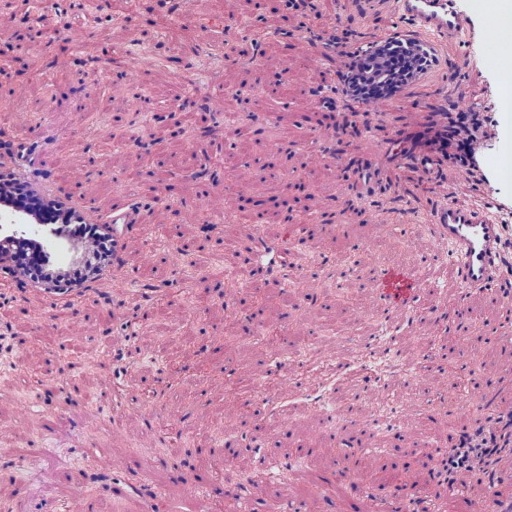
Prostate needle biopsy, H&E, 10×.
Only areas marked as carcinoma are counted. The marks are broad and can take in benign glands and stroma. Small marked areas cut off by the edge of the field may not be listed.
No carcinoma. Benign prostate.